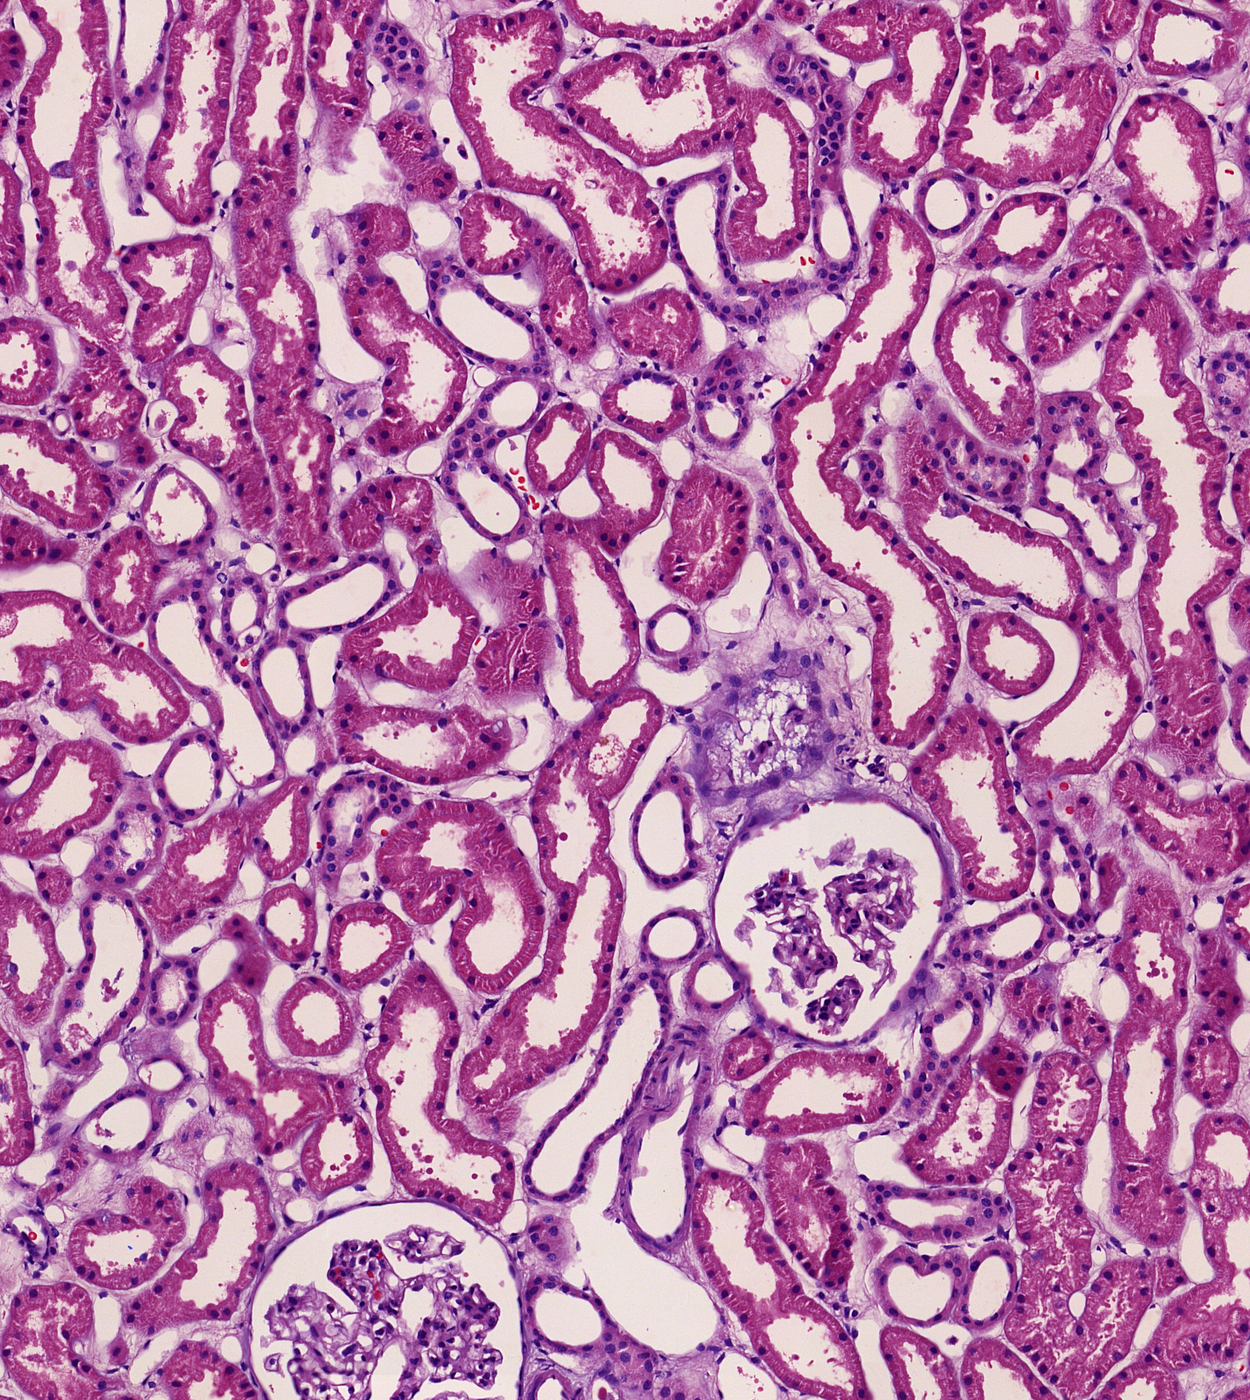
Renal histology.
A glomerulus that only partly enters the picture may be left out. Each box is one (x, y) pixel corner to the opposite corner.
2 glomeruli, none sclerosed.
Normal:
- (230, 1196) to (534, 1399) (cut by the edge)
- (708, 786) to (952, 1059)